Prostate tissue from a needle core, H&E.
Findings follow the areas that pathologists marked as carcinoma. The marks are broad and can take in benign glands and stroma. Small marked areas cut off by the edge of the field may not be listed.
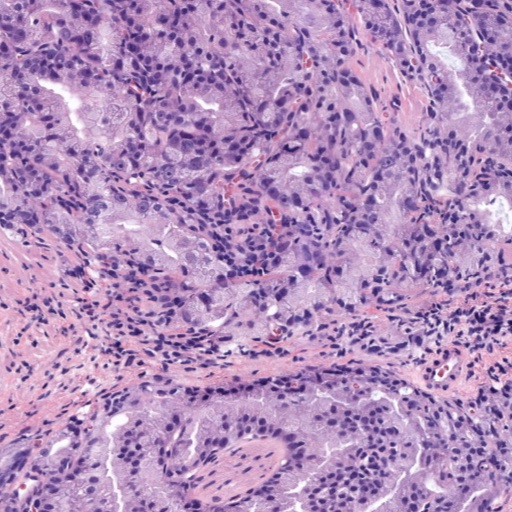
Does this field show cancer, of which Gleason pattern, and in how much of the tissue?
Yes: prostatic adenocarcinoma, Gleason pattern 4.
Pattern 4 in nearly all of the tissue.